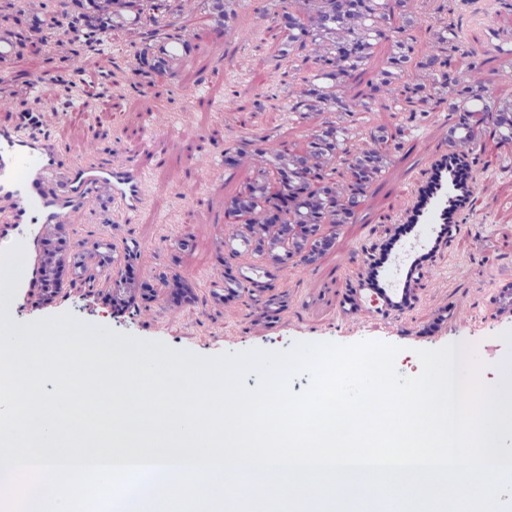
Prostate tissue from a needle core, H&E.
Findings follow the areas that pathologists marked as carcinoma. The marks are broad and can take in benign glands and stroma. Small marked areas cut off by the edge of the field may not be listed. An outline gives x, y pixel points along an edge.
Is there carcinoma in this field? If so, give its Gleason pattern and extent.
Yes: adenocarcinoma, Gleason pattern 4.
Pattern 4 in about 55% of the tissue.
No cribriform glands.
Pattern 4:
(0, 0) (2, 70) (27, 63) (27, 22) (39, 45) (56, 39) (76, 53) (112, 40) (133, 75) (171, 83) (195, 67) (197, 49) (261, 21) (275, 35) (271, 67) (293, 76) (241, 109) (261, 129) (211, 156) (212, 174) (225, 179) (209, 211) (151, 240) (126, 213) (87, 227) (50, 220) (31, 295) (38, 309) (83, 295) (113, 320) (229, 310) (244, 345) (262, 343) (288, 322) (302, 275) (382, 206) (417, 141) (444, 155) (471, 148) (511, 182) (511, 0) (467, 13) (460, 0) (34, 0) (26, 13) (23, 0)
(511, 268) (462, 287) (450, 285) (428, 309) (419, 311) (410, 320) (409, 334) (419, 339) (442, 337) (451, 329) (451, 321) (466, 308) (478, 306) (481, 302) (484, 307) (511, 310)